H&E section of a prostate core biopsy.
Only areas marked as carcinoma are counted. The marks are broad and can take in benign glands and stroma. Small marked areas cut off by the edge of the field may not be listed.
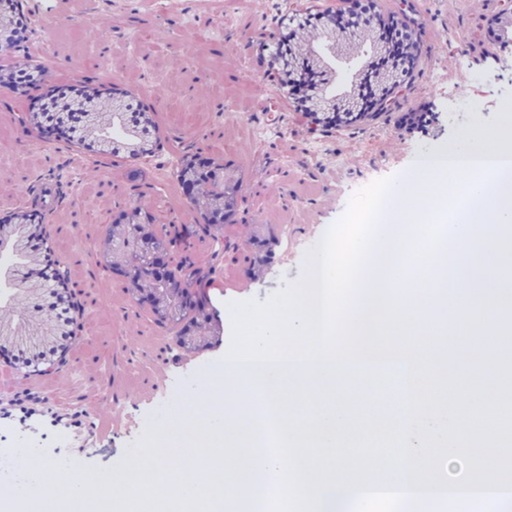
Adenocarcinoma, Gleason pattern 4 in about 15% of the tissue.